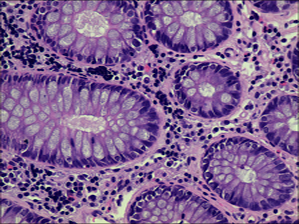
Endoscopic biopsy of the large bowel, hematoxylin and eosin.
This is low-grade intraepithelial neoplasia.